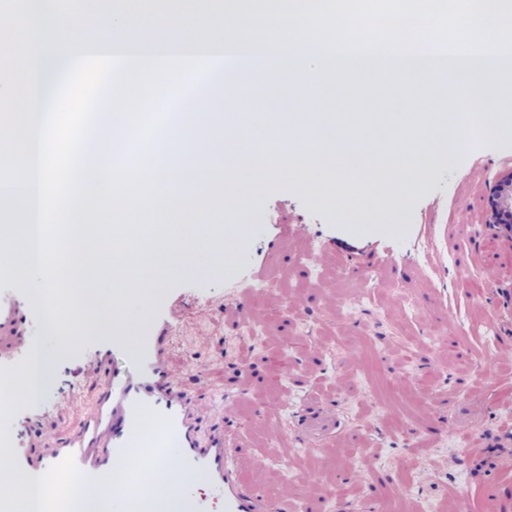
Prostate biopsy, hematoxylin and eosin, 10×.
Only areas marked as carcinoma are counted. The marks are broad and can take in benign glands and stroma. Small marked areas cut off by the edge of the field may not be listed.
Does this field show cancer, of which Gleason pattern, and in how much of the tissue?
Benign prostatic tissue; no carcinoma.